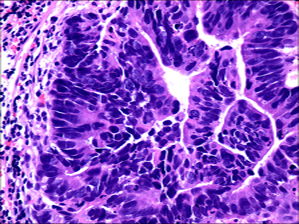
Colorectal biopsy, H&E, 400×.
The findings are those of colorectal adenocarcinoma.